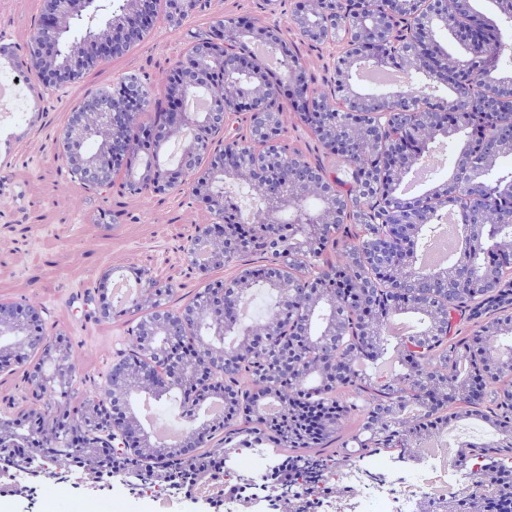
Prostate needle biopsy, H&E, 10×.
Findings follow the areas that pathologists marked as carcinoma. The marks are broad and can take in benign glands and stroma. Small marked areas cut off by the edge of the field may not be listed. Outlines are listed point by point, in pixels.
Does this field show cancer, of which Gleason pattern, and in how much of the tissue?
Yes: adenocarcinoma of the prostate, Gleason pattern 3.
Pattern 3 in nearly all of the tissue.
Pattern 3:
(0, 0) (0, 121) (29, 101) (0, 133) (0, 499) (511, 511) (511, 0)